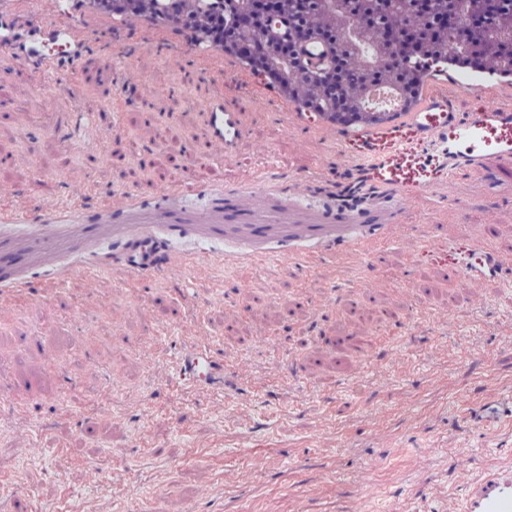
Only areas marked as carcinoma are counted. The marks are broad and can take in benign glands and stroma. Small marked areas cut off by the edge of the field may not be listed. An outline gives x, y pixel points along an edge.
H&E section of a prostate core biopsy.
Diagnosis: adenocarcinoma
Gleason pattern 4: about 10% of the tissue
No cribriform glands.
Pattern 4:
79,0 220,51 331,131 404,117 436,62 511,81 511,0